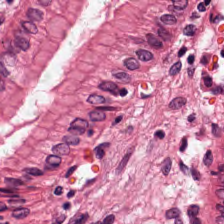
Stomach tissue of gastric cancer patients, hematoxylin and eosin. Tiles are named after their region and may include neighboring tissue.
Tissue type: normal gastric mucosa.
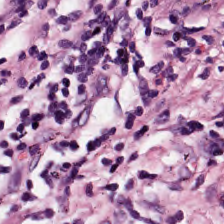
Tissue type: lymphocyte aggregate.
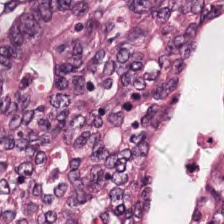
Tissue type: tumor epithelium.
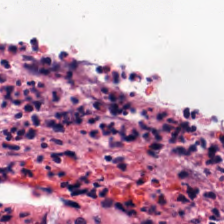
Tissue type: debris.
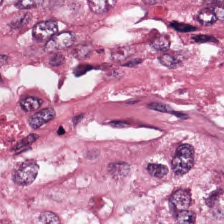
Tissue type: tumor epithelium.
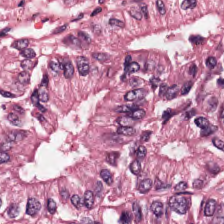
Tissue type: tumor epithelium.